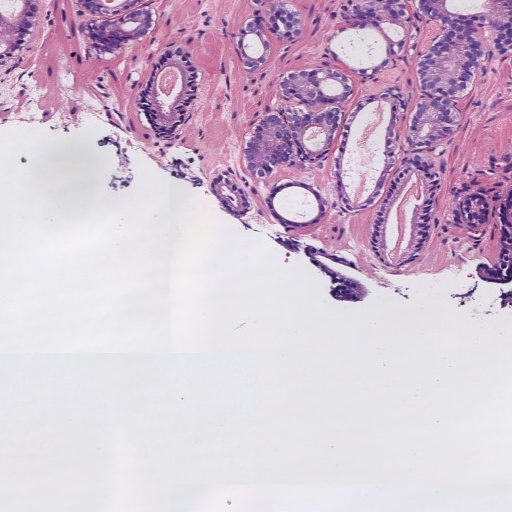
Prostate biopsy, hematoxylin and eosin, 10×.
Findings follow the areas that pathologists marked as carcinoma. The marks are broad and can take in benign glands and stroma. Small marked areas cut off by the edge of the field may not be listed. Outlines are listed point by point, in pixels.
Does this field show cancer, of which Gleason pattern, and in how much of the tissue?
Yes: adenocarcinoma, Gleason pattern 3.
Pattern 3 in nearly all of the tissue.
Pattern 3:
(0, 7) (7, 117) (65, 135) (95, 119) (99, 149) (133, 167) (144, 156) (247, 233) (265, 229) (362, 287) (441, 275) (511, 287) (511, 0)